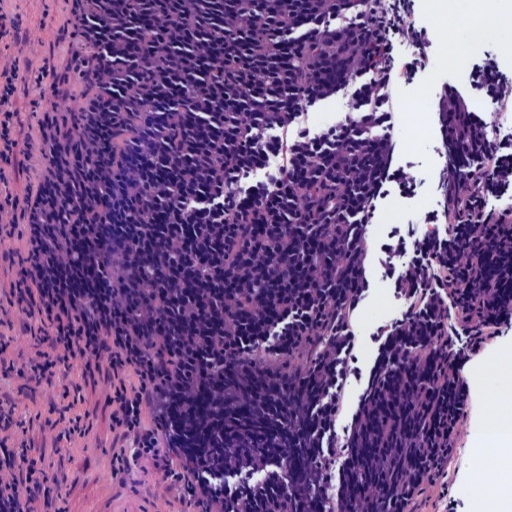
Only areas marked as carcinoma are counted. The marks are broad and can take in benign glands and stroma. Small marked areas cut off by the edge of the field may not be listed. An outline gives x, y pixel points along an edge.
H&E section of a prostate core biopsy.
Prostatic adenocarcinoma, Gleason pattern 5 in about 5% of the tissue.
Pattern 5:
287,212 259,204 239,215 163,296 143,338 146,365 155,377 189,377 281,317 293,296 299,264 297,228